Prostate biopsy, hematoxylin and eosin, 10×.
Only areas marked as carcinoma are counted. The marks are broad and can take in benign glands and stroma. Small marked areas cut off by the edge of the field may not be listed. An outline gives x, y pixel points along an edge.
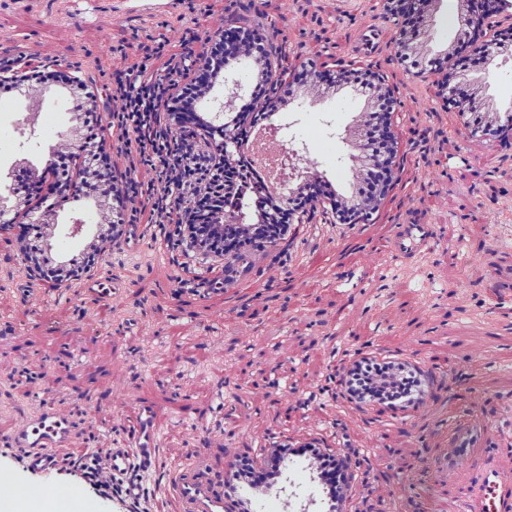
No carcinoma. Benign prostate.